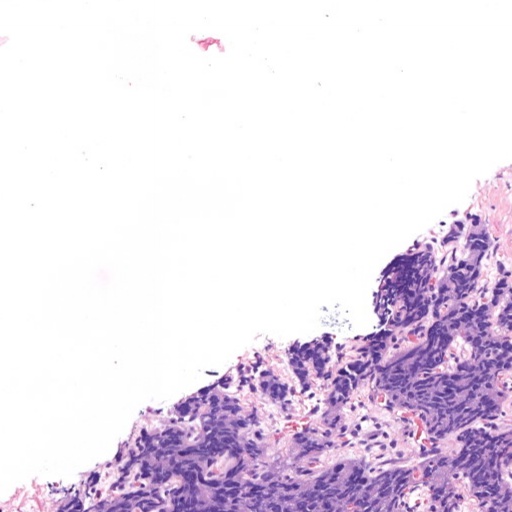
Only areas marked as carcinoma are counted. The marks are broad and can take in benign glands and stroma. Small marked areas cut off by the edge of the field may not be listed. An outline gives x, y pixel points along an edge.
Prostate biopsy, hematoxylin and eosin, 10×.
Adenocarcinoma, Gleason pattern 5 in about 85% of the tissue.
Pattern 5:
(510, 263) (493, 262) (478, 220) (455, 220) (377, 271) (374, 337) (352, 335) (323, 381) (320, 334) (289, 355) (287, 397) (265, 374) (243, 398) (201, 394) (201, 440) (160, 425) (131, 451) (119, 498) (47, 511) (511, 511)